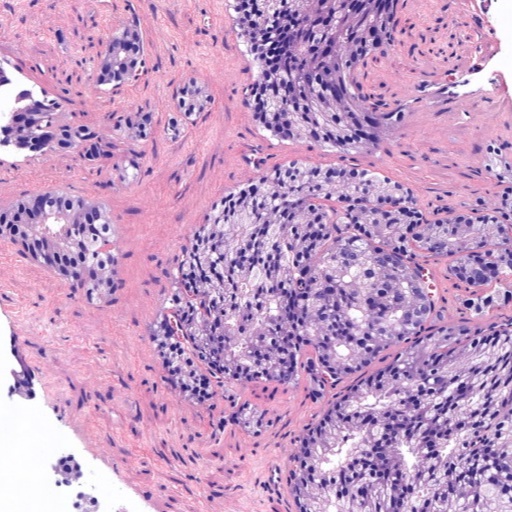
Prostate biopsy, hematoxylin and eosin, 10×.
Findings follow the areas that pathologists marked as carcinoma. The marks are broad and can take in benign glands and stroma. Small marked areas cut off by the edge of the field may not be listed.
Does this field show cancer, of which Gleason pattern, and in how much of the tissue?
Yes: prostatic adenocarcinoma, Gleason pattern 4.
Pattern 4 in about 45% of the tissue.
No cribriform glands.